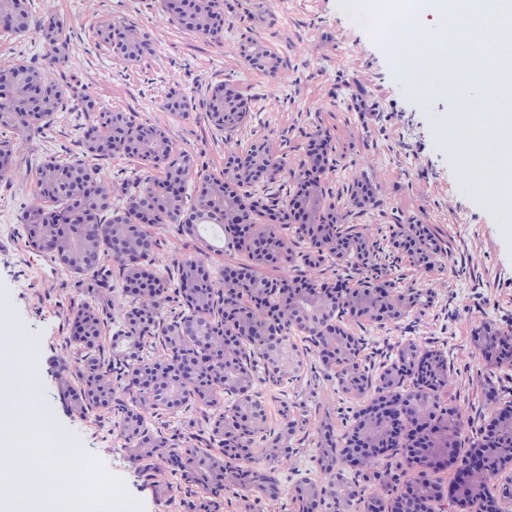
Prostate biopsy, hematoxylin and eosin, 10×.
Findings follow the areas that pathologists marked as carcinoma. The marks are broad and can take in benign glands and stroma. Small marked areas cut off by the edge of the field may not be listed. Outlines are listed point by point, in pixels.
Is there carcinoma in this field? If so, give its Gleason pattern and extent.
Yes: adenocarcinoma of the prostate, Gleason pattern 4.
Pattern 4 in nearly all of the tissue.
No cribriform glands.
Pattern 4:
(0, 0) (1, 223) (156, 499) (511, 511) (510, 321) (332, 1)